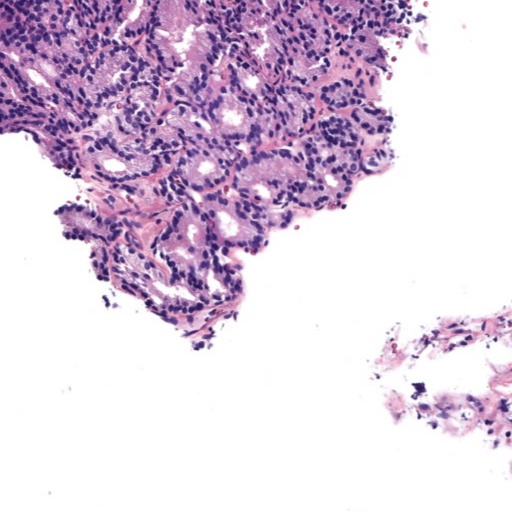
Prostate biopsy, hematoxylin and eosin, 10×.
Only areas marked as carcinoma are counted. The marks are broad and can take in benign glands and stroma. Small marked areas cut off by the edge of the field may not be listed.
Adenocarcinoma of the prostate, Gleason pattern 4 in about 80% of the tissue.